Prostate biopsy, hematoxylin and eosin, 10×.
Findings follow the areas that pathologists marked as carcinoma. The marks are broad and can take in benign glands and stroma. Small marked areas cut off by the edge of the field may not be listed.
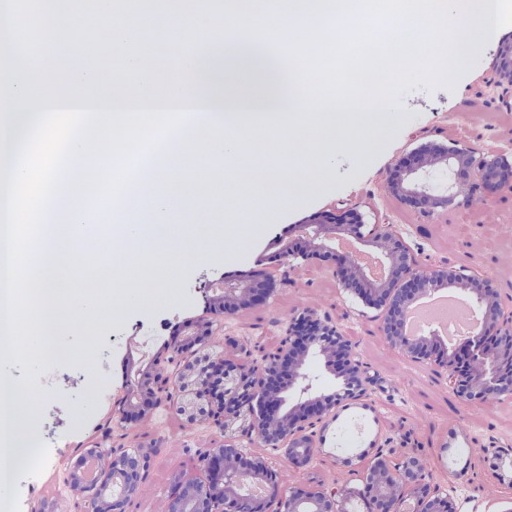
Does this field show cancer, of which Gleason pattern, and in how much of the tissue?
Yes: adenocarcinoma, Gleason pattern 3.
Pattern 3 in nearly all of the tissue.